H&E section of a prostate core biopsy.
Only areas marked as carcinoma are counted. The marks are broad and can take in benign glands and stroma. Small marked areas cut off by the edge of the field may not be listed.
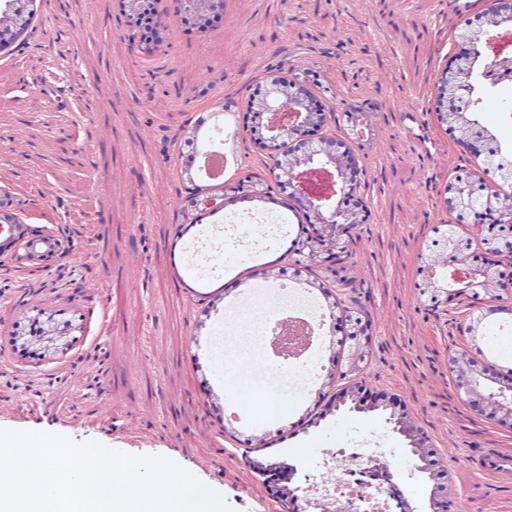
Diagnosis: adenocarcinoma
Gleason pattern 3: under 5% of the tissue